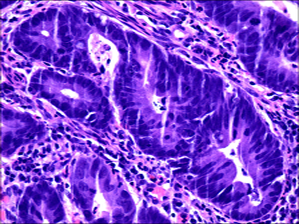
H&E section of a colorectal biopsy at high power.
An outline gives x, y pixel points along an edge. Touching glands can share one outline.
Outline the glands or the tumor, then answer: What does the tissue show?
Tumor epithelium:
(0, 108) (1, 155) (8, 156) (18, 146) (44, 133) (43, 124) (34, 120) (27, 112) (14, 113)
(11, 33) (19, 49) (75, 73) (39, 71) (31, 93) (97, 128) (110, 117) (112, 94) (139, 147) (157, 160) (190, 157) (198, 196) (234, 219) (262, 216) (277, 200) (278, 141) (265, 132) (252, 103) (223, 97) (219, 78) (174, 55) (165, 60) (142, 36) (102, 24) (74, 5) (37, 13)
(44, 181) (36, 182) (26, 188) (19, 204) (22, 223) (58, 223) (63, 216) (63, 209) (55, 190)
(80, 159) (74, 176) (74, 198) (88, 222) (131, 223) (135, 211) (131, 197) (109, 183) (110, 175) (102, 161)
(138, 215) (139, 223) (170, 223) (155, 207) (143, 208)
(194, 0) (228, 31) (238, 33) (236, 53) (259, 83) (278, 91) (298, 89) (298, 0)
Colorectal adenocarcinoma.